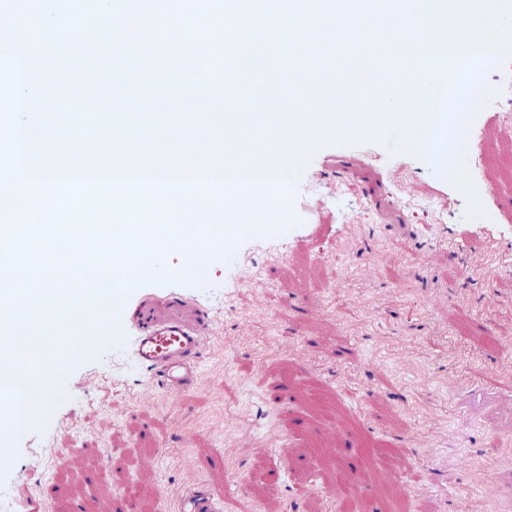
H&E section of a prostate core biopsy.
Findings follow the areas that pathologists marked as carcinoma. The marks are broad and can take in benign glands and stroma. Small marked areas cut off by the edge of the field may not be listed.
No carcinoma. Benign prostate.